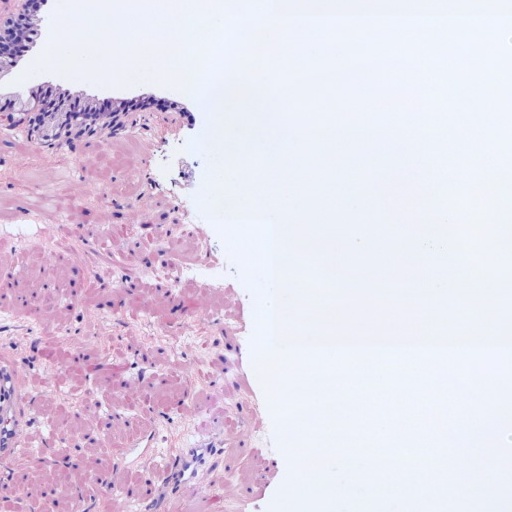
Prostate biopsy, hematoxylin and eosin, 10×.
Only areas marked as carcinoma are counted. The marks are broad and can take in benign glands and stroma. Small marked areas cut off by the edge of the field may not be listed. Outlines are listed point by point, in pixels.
No carcinoma. Benign prostate.